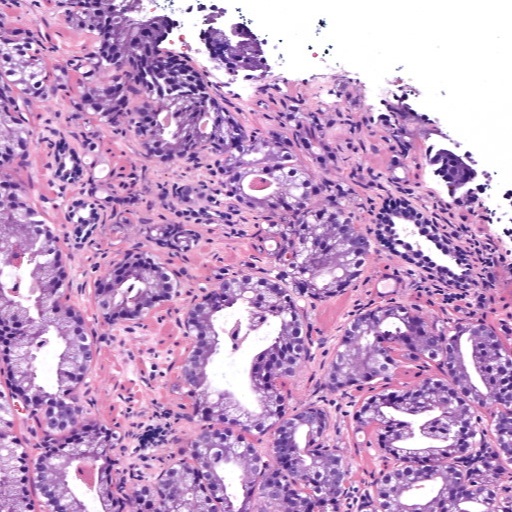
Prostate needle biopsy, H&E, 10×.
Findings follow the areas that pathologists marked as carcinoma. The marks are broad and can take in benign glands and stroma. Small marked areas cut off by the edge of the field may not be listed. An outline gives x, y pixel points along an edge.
Adenocarcinoma of the prostate, Gleason pattern 3 in about 30% of the tissue.
Pattern 3:
100,282 106,321 185,323 192,418 269,447 320,509 511,511 504,321 458,322 440,349 416,302 338,312 255,267 198,269 175,253 138,256